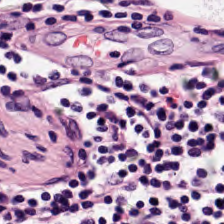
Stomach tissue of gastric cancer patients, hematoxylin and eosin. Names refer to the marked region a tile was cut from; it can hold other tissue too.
Region of lymphocyte aggregate.